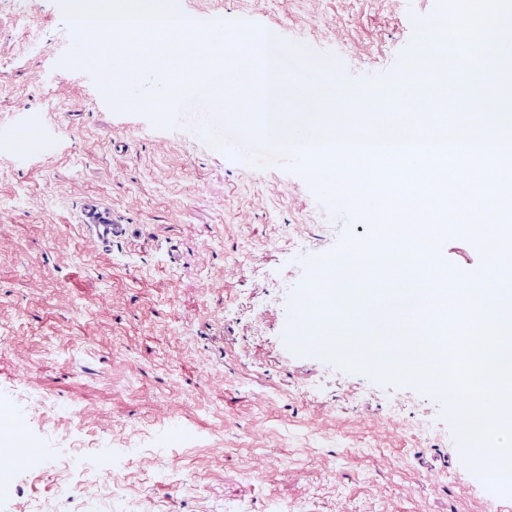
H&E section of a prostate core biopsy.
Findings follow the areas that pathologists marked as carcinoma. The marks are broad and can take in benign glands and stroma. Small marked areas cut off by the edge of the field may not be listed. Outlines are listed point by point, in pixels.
Benign prostatic tissue; no carcinoma.